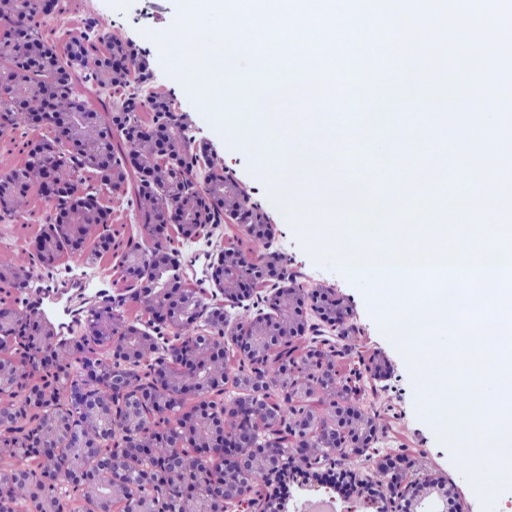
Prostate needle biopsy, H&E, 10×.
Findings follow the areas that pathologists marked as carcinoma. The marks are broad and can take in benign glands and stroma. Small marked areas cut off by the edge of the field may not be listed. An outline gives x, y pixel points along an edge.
Diagnosis: prostatic adenocarcinoma
Gleason pattern 4: about 85% of the tissue
Pattern 4:
18,151 0,188 0,511 240,511 301,457 390,490 450,477 356,296 307,271 194,118 111,103